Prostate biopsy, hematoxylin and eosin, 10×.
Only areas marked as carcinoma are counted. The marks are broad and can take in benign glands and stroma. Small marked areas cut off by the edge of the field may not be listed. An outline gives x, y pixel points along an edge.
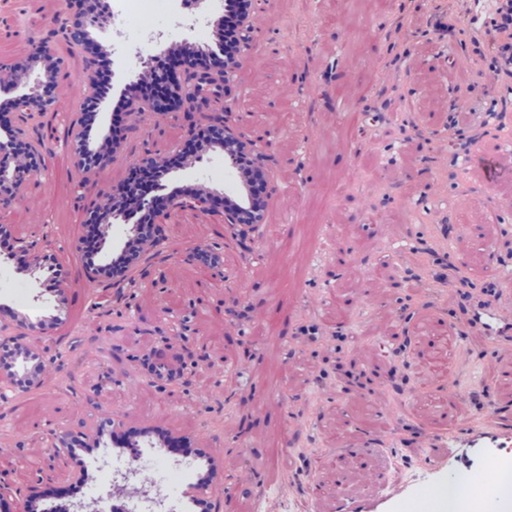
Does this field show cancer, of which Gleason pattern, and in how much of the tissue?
Benign prostatic tissue; no carcinoma.